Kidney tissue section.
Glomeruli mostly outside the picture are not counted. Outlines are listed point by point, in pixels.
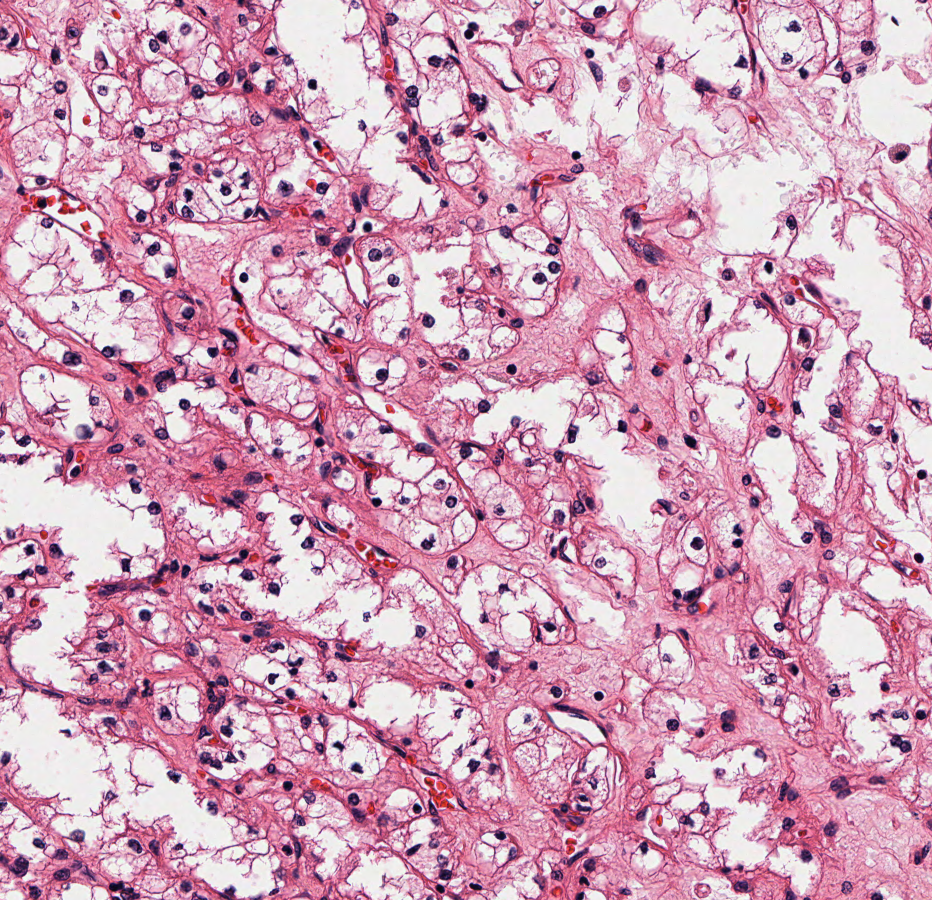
This field holds no glomerulus.